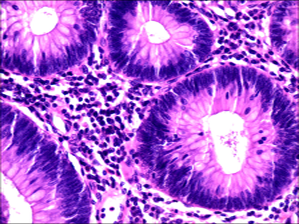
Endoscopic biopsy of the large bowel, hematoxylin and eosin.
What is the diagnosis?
Low-grade dysplasia (intraepithelial neoplasia).